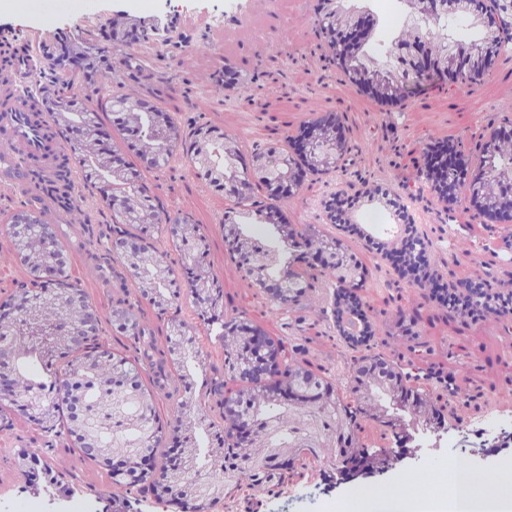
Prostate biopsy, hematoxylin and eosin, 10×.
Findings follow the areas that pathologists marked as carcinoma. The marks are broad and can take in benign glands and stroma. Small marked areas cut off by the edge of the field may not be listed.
Diagnosis: adenocarcinoma
Gleason pattern 4: about 50% of the tissue
Gleason pattern 3: about 30% of the tissue